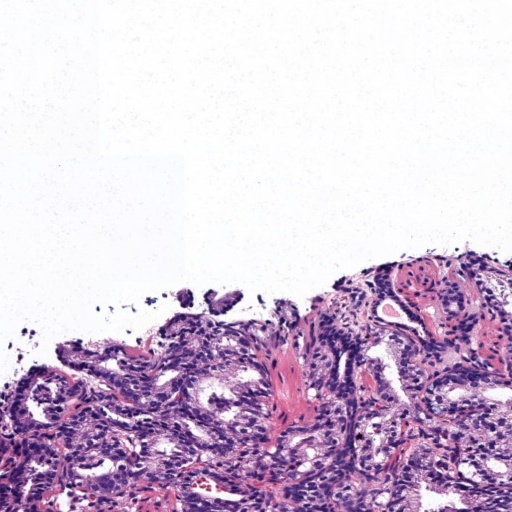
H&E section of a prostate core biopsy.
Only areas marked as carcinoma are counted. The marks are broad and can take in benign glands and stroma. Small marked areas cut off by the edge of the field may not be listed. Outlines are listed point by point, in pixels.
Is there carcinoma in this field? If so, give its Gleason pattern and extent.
Yes: prostatic adenocarcinoma, Gleason pattern 4.
Pattern 4 in nearly all of the tissue.
Pattern 4:
(511, 255) (364, 270) (279, 327) (66, 342) (0, 393) (0, 511) (511, 511)